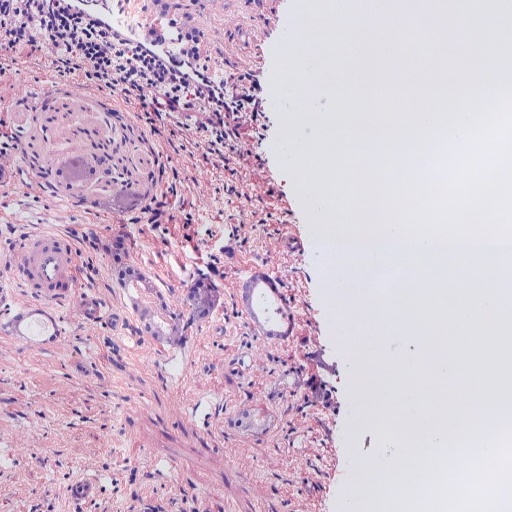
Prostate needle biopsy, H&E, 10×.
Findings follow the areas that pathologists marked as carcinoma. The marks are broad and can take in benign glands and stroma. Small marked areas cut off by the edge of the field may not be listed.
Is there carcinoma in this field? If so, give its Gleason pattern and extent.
Yes: adenocarcinoma, Gleason pattern 3.
Pattern 3 in about 10% of the tissue.